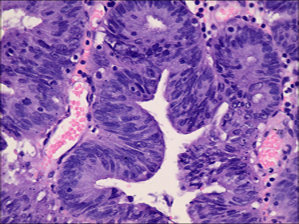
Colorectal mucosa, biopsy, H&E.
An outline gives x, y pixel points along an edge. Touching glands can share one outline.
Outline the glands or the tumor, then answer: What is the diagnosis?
Glands:
0,0 0,11 18,7 42,20 32,29 9,28 0,39 0,82 14,90 0,92 0,131 18,140 45,137 69,114 67,89 88,15 83,0
0,190 0,223 36,223 26,195
119,0 98,23 91,50 88,122 59,160 62,205 97,223 174,223 145,203 133,204 122,190 96,183 107,177 146,179 159,167 160,128 135,101 154,95 166,69 164,96 174,128 188,132 210,124 179,154 180,186 219,183 226,189 187,204 191,223 262,223 251,145 266,120 283,108 281,57 298,56 298,0 266,0 280,16 269,30 228,21 210,42 184,0
298,152 287,156 274,180 273,204 283,223 298,223
High-grade intraepithelial neoplasia.